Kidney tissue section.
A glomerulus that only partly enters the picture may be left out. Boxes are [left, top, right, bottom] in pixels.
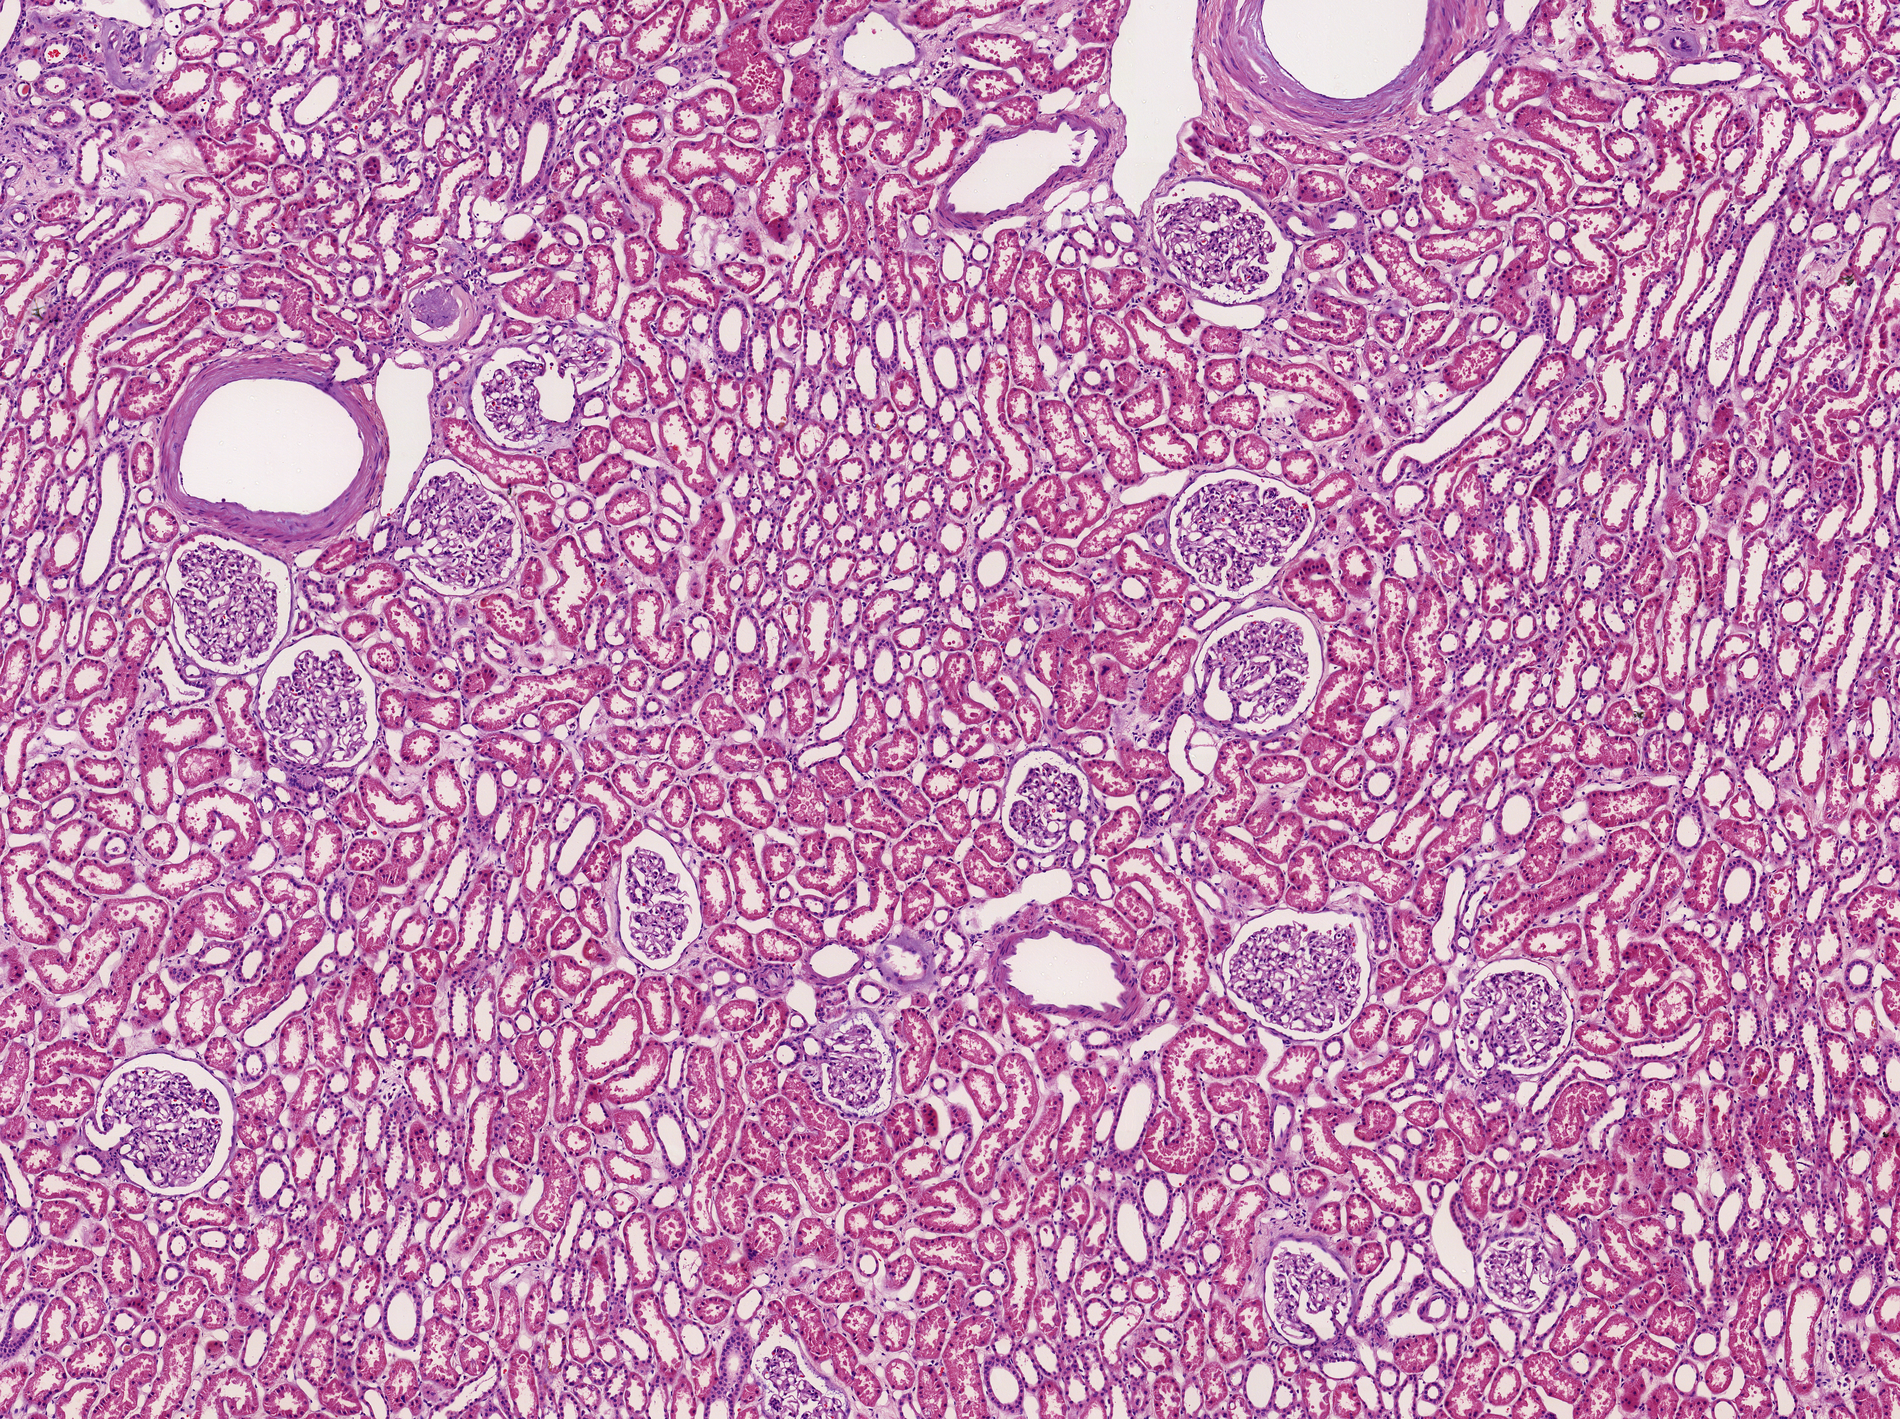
Non-sclerosed glomerulus: [85, 1055, 243, 1201]
Non-sclerosed glomerulus: [164, 529, 299, 680]
Non-sclerosed glomerulus: [262, 624, 383, 784]
Non-sclerosed glomerulus: [402, 450, 530, 600]
Non-sclerosed glomerulus: [464, 336, 579, 455]
Non-sclerosed glomerulus: [561, 321, 627, 387]
Non-sclerosed glomerulus: [612, 827, 709, 975]
Non-sclerosed glomerulus: [816, 1010, 899, 1117]
Non-sclerosed glomerulus: [999, 744, 1096, 859]
Non-sclerosed glomerulus: [1151, 172, 1290, 310]
Non-sclerosed glomerulus: [1162, 470, 1319, 602]
Non-sclerosed glomerulus: [1190, 599, 1327, 742]
Non-sclerosed glomerulus: [1222, 895, 1375, 1046]
Non-sclerosed glomerulus: [1260, 1233, 1352, 1344]
Non-sclerosed glomerulus: [1449, 953, 1588, 1080]
Non-sclerosed glomerulus: [1478, 1233, 1557, 1313]
16 glomeruli, none sclerotic.